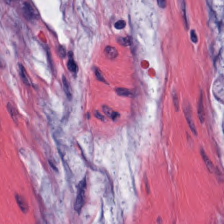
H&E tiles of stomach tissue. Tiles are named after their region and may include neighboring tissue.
Tissue class: smooth muscle.